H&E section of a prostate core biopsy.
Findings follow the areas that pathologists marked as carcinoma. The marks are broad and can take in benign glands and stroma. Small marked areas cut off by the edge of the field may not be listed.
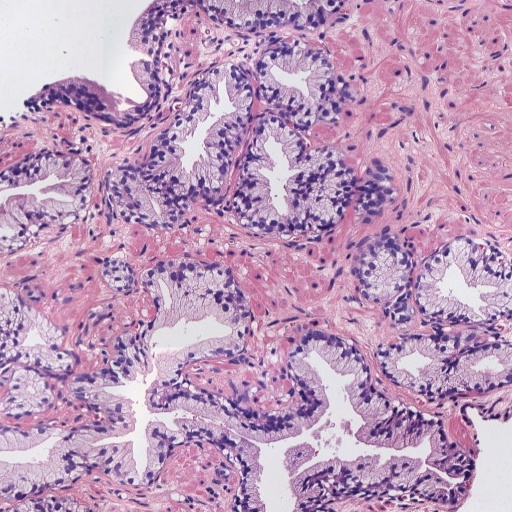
No carcinoma. Benign prostate.